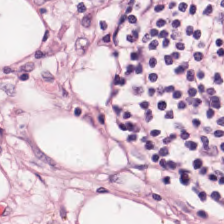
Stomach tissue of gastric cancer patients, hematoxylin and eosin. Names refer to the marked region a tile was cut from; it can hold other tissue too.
Lymphocyte aggregate.
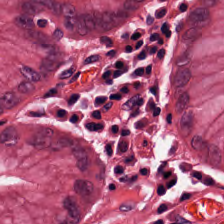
Normal mucosa.
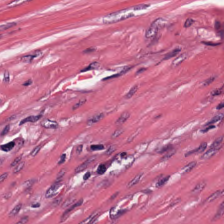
Muscle.
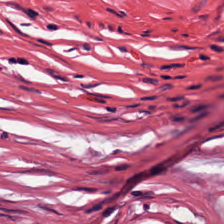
Muscle.